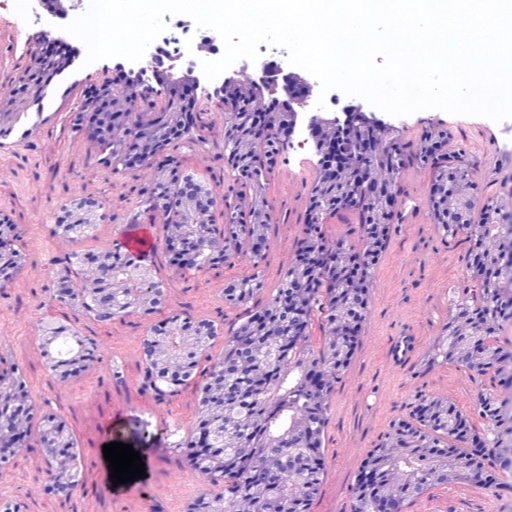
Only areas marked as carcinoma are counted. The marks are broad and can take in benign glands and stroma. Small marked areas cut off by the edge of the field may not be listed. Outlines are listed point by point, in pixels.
Prostate biopsy, hematoxylin and eosin, 10×.
Adenocarcinoma of the prostate, Gleason pattern 4 in about 15% of the tissue.
No cribriform glands.
Pattern 4:
(316, 200) (279, 286) (219, 350) (188, 453) (220, 485) (182, 511) (311, 511) (323, 496) (323, 402) (348, 377) (370, 287) (348, 256) (348, 237) (328, 251) (329, 218)